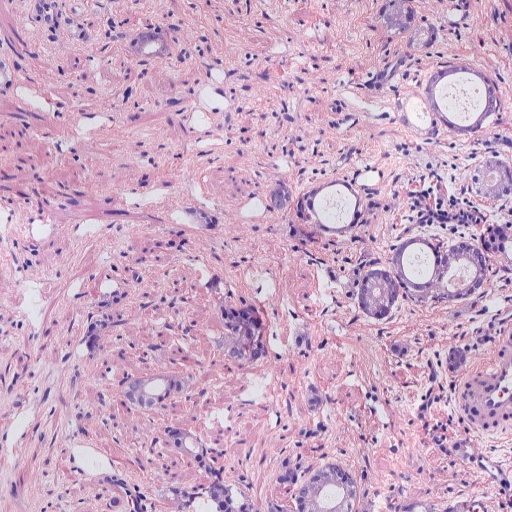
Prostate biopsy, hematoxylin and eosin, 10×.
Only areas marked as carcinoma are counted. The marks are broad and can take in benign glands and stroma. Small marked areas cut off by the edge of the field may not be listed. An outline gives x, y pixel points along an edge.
Adenocarcinoma of the prostate, Gleason pattern 3 in about 35% of the tissue.
Pattern 3:
425,1 378,0 373,28 377,60 363,75 354,76 345,92 348,104 383,136 416,145 426,173 418,189 392,189 380,163 357,162 296,192 290,175 280,172 265,179 264,197 277,215 269,226 223,220 174,204 170,226 203,257 207,268 197,281 222,319 222,332 191,368 123,371 119,357 107,351 107,338 128,313 128,291 107,288 84,311 74,334 74,355 85,357 90,371 109,383 113,401 126,410 135,408 144,433 200,480 189,488 149,494 122,473 102,473 100,495 107,497 87,511 198,511 199,504 211,504 212,511 511,511 511,472 478,439 485,428 471,430 470,442 484,478 483,491 459,507 435,508 404,488 361,489 359,470 348,459 317,459 308,468 277,460 253,488 210,440 163,422 170,405 211,376 237,372 248,378 275,372 283,364 307,368 313,363 303,384 301,410 315,423 347,420 351,411 345,405 317,399 313,392 319,358 341,340 397,323 405,314 444,315 444,359 423,359 389,343 377,352 411,362 419,371 425,392 417,405 417,434 438,463 450,466 461,460 462,442 446,419 452,384 511,320 511,304 476,321 460,316 511,273 511,226 480,227 481,216 511,207 511,155 501,144 496,72 474,56 430,59 445,45 441,17